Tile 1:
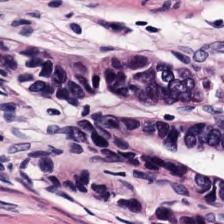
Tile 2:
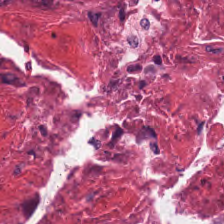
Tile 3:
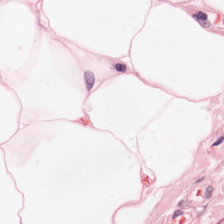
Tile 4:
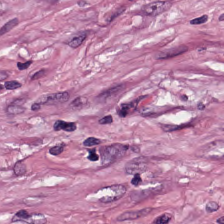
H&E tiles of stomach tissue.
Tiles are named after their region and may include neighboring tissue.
Tile 1: tumor epithelium.
Tile 2: debris.
Tile 3: adipose tissue.
Tile 4: stroma.